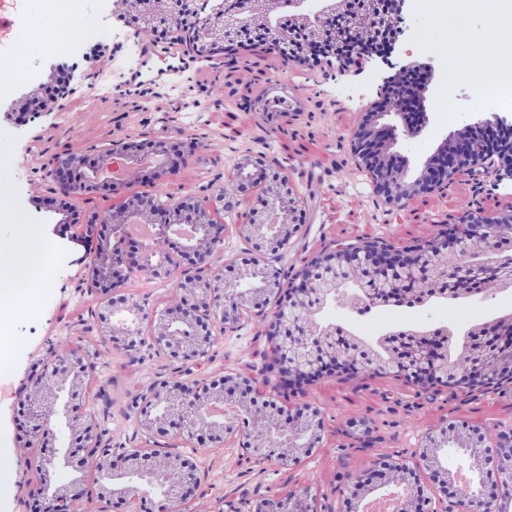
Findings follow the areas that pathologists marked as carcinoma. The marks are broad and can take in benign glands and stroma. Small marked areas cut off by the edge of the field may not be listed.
Prostate tissue from a needle core, H&E.
Diagnosis: prostatic adenocarcinoma
Gleason pattern 3: about 45% of the tissue